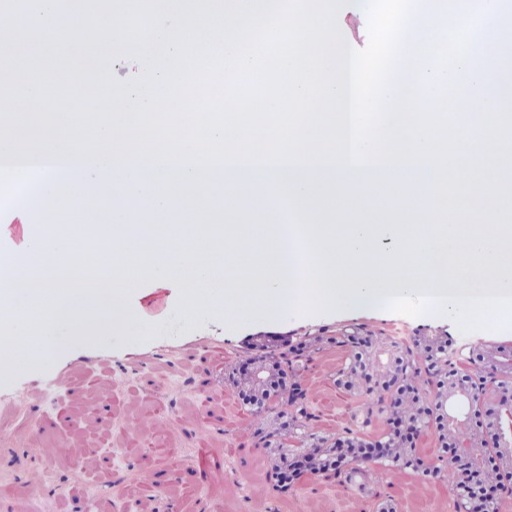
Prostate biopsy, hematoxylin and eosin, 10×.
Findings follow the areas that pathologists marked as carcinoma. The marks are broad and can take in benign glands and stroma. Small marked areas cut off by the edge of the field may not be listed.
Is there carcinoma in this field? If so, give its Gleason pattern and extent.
Yes: adenocarcinoma of the prostate, Gleason pattern 4.
Pattern 4 in about 45% of the tissue.